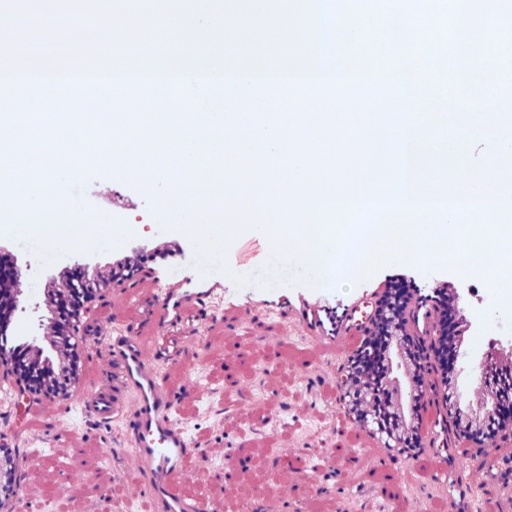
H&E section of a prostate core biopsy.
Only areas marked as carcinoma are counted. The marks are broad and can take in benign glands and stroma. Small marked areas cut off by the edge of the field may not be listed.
No carcinoma. Benign prostate.